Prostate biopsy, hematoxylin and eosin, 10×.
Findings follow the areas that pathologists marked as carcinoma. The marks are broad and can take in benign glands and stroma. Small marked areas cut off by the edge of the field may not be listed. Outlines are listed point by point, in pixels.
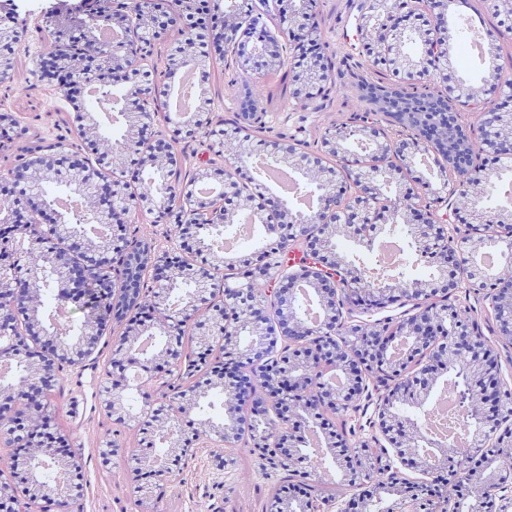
Adenocarcinoma of the prostate, Gleason pattern 3 in nearly all of the tissue.
Pattern 3:
(0, 19) (0, 511) (511, 511) (511, 0)